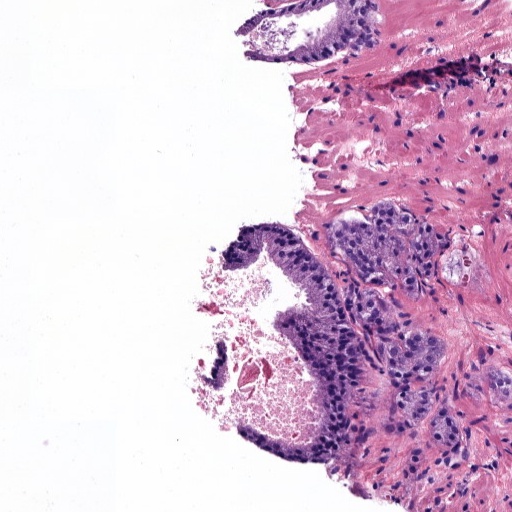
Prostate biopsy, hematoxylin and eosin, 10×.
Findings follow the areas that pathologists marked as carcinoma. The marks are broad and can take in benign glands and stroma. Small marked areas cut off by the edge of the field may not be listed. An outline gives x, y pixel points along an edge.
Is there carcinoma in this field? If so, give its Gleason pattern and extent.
Yes: prostatic adenocarcinoma, Gleason pattern 4.
Pattern 4 in about 15% of the tissue.
Pattern 4:
377,198 365,209 367,222 332,220 329,242 360,282 353,301 358,328 380,340 377,351 392,384 384,434 398,438 420,428 429,443 444,452 461,441 460,418 467,406 481,403 499,407 511,399 511,371 487,366 478,376 468,369 447,384 432,382 448,355 442,335 425,326 403,328 388,293 396,292 407,302 416,302 424,286 434,279 435,259 444,253 449,239 395,200